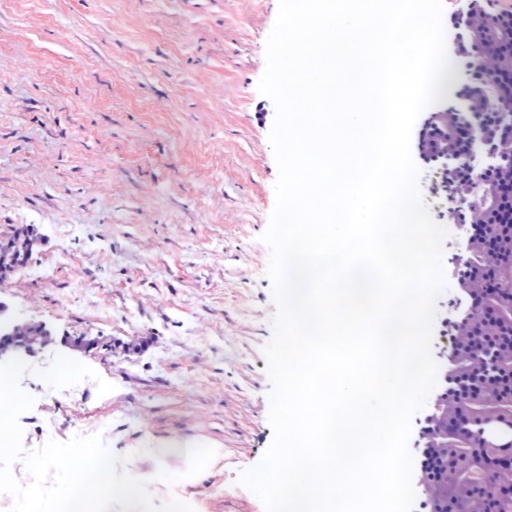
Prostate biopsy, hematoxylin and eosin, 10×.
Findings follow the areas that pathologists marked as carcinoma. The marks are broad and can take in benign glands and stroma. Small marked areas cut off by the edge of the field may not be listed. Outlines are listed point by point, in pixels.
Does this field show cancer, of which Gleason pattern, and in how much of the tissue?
Yes: prostatic adenocarcinoma, Gleason pattern 4.
Pattern 4 in about 15% of the tissue.
Pattern 4:
511,180 477,240 481,291 430,447 434,511 511,511